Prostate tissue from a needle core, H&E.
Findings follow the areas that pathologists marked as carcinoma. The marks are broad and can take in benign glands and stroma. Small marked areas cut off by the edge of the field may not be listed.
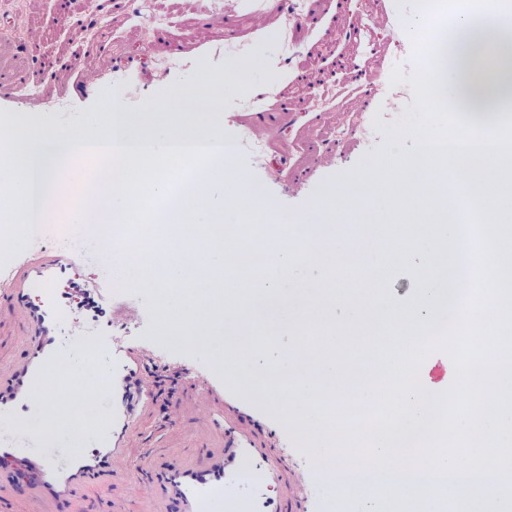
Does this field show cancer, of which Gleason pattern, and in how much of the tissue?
No carcinoma. Benign prostate.